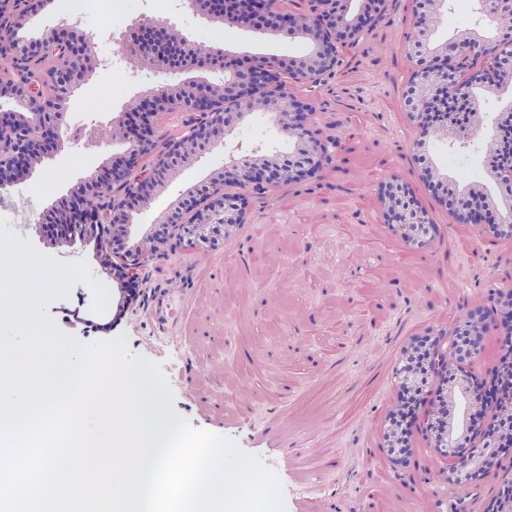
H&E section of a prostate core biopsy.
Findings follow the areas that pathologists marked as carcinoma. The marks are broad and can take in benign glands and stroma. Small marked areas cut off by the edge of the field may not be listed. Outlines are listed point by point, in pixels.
Benign prostatic tissue; no carcinoma.